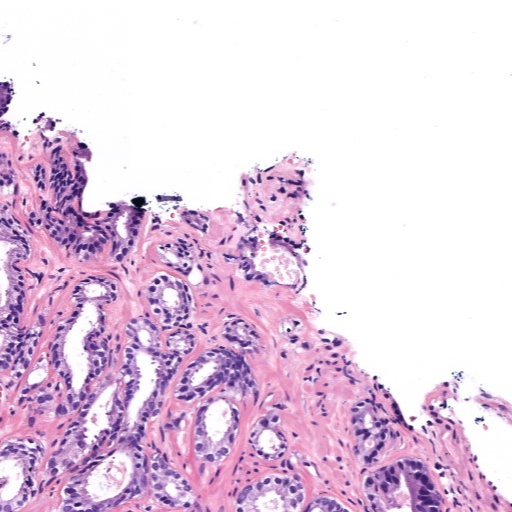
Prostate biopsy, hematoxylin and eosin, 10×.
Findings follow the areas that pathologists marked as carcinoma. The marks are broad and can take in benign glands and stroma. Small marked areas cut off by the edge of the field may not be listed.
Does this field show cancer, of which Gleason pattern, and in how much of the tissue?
Yes: adenocarcinoma of the prostate, Gleason pattern 3.
Pattern 3 in about 35% of the tissue.